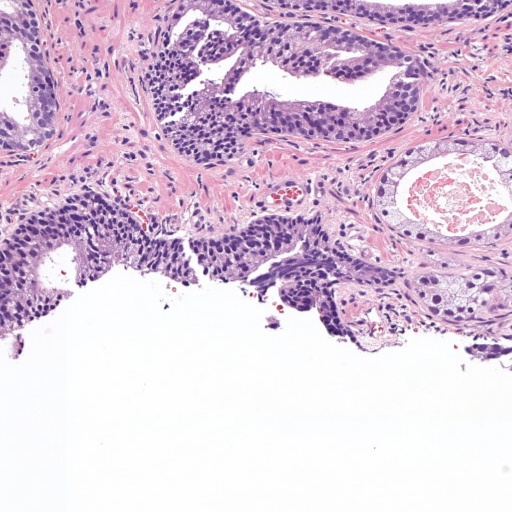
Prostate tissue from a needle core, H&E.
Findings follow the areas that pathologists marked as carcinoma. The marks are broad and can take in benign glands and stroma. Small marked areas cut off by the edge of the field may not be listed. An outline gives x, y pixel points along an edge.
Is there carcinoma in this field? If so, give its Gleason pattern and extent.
Yes: adenocarcinoma, Gleason pattern 3.
Pattern 3 in about 10% of the tissue.
Pattern 3:
(368, 164) (364, 207) (396, 246) (488, 274) (511, 273) (511, 123) (437, 127) (388, 146)